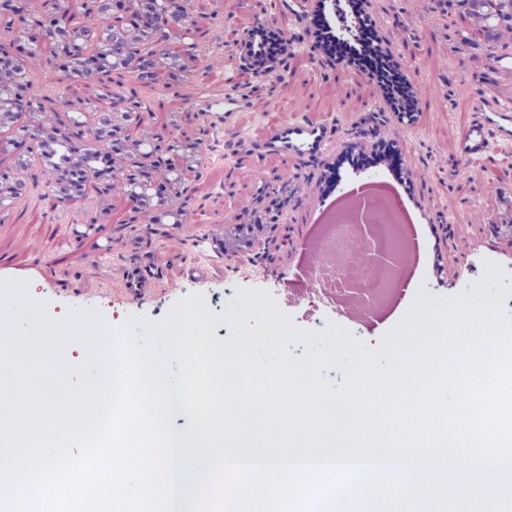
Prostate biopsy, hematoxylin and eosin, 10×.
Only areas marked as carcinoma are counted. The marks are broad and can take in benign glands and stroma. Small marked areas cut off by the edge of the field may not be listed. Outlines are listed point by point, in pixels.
Diagnosis: adenocarcinoma of the prostate
Gleason pattern 4: about 45% of the tissue
Pattern 4:
(0, 0) (0, 230) (34, 194) (100, 206) (75, 222) (76, 243) (125, 272) (145, 309) (166, 280) (202, 284) (213, 254) (235, 269) (273, 253) (306, 201) (306, 175) (196, 209) (210, 160) (179, 38) (196, 26) (188, 0)
(381, 0) (398, 36) (426, 52) (441, 79) (450, 123) (460, 123) (459, 106) (475, 89) (511, 109) (511, 0)
(503, 168) (494, 178) (493, 193) (483, 208) (481, 237) (498, 253) (511, 254) (511, 168)